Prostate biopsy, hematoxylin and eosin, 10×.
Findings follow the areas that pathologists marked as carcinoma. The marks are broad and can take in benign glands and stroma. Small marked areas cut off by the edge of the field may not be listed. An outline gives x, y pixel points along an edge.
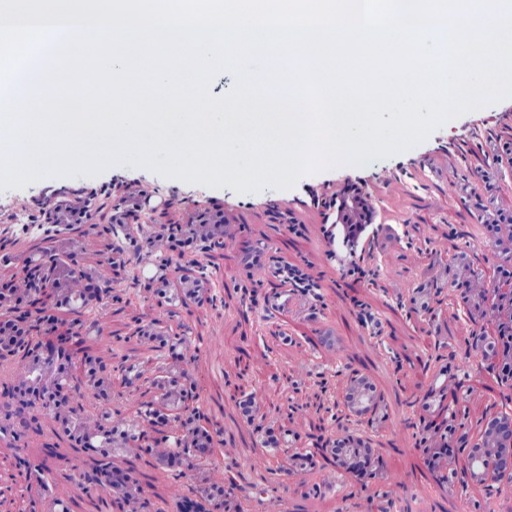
Diagnosis: prostatic adenocarcinoma
Gleason pattern 4: nearly all of the tissue
Pattern 4:
(511, 112) (400, 179) (306, 179) (236, 233) (0, 233) (0, 511) (511, 511)